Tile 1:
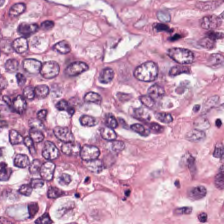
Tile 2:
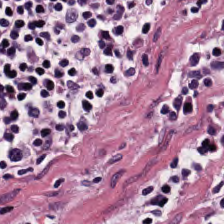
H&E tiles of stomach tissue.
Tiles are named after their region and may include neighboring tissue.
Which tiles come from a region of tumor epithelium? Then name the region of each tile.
Tile 1.
Tile 1: tumor epithelium.
Tile 2: lymphocyte aggregate.